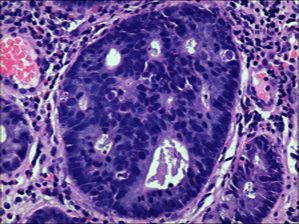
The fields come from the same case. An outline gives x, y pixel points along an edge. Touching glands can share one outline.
Endoscopic biopsy of the large bowel, hematoxylin and eosin.
Tumor in the picture above:
0,98 0,173 19,166 32,137 25,130 21,111
26,223 83,223 83,219 71,217 56,207 43,207 33,212 27,217
52,0 55,4 59,5 67,10 76,9 80,13 84,13 84,11 87,8 99,3 100,4 114,4 115,3 125,3 130,1 130,0
184,3 125,19 60,77 68,174 121,217 181,208 223,148 240,71 230,30
264,137 246,139 237,171 205,213 203,223 260,223 268,213 283,178 282,165 275,159 278,154
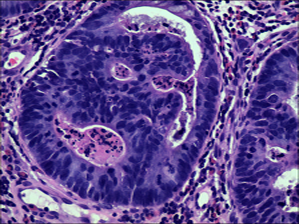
Tumor in the picture above:
0,19 37,11 54,0 0,0
106,0 26,82 19,130 41,168 80,196 152,205 189,178 216,112 215,40 189,0
298,41 267,59 236,127 232,188 243,223 298,223
The findings are those of colorectal adenocarcinoma.